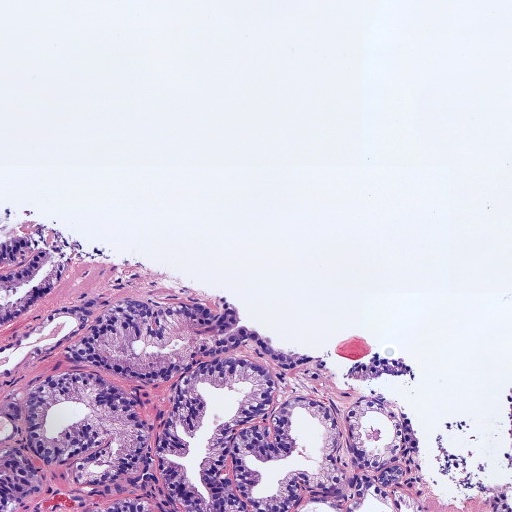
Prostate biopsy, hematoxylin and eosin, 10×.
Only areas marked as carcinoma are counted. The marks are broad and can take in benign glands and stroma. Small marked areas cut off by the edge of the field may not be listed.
Diagnosis: adenocarcinoma of the prostate
Gleason pattern 3: nearly all of the tissue